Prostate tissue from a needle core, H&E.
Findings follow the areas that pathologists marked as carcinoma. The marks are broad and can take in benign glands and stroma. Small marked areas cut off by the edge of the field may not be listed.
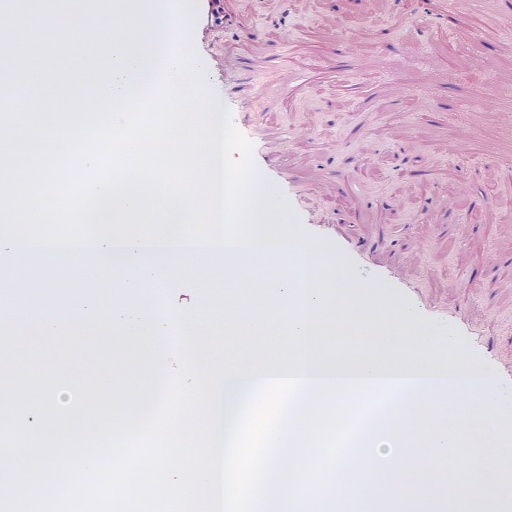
Benign prostatic tissue; no carcinoma.